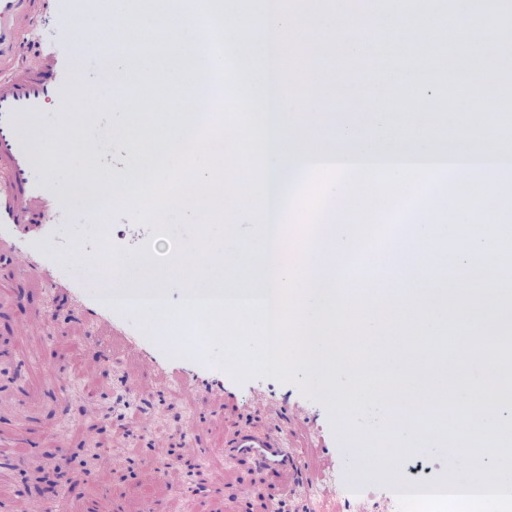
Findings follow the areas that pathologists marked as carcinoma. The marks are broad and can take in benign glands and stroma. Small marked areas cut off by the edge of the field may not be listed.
H&E section of a prostate core biopsy.
Benign prostatic tissue; no carcinoma.